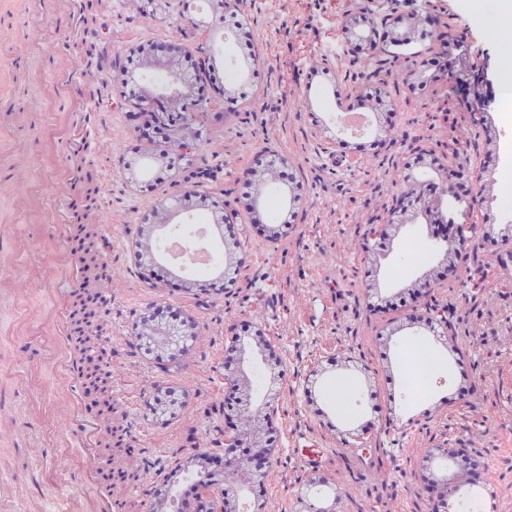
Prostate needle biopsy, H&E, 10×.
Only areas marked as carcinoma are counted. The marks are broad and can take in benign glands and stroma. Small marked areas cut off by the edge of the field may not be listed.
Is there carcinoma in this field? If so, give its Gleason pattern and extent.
Yes: prostatic adenocarcinoma, Gleason pattern 3.
Pattern 3 in about 45% of the tissue.